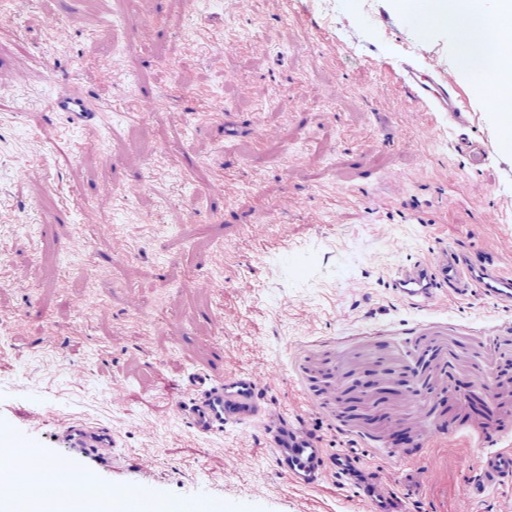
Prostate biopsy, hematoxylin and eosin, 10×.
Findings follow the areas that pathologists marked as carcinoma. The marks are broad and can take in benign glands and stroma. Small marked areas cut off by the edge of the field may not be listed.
No carcinoma. Benign prostate.